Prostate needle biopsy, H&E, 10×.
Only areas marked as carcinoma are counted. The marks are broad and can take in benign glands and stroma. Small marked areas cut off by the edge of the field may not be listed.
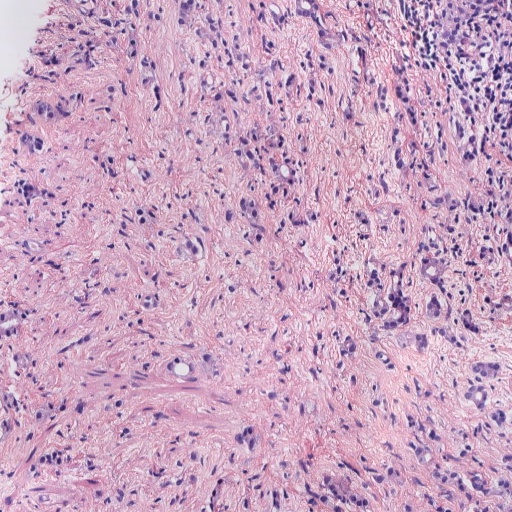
Diagnosis: adenocarcinoma of the prostate
Gleason pattern 5: nearly all of the tissue